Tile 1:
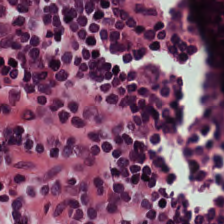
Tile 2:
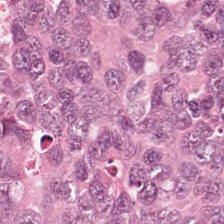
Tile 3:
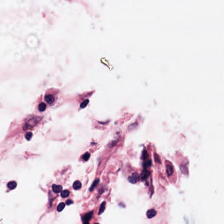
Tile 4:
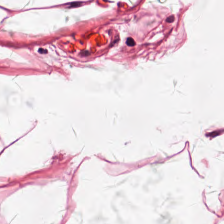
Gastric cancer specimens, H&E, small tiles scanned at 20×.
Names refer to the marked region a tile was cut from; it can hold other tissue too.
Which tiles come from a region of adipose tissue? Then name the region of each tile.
Tile 4.
Tile 1: lymphocyte aggregate.
Tile 2: tumor epithelium.
Tile 3: mucus.
Tile 4: adipose tissue.